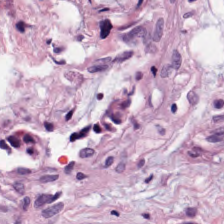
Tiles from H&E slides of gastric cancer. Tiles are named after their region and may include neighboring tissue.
Stroma.
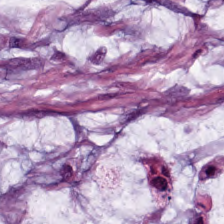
Mucus.
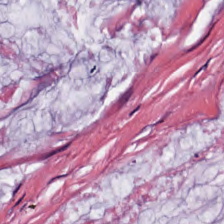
Mucus.
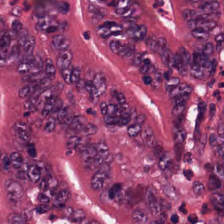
Tumor epithelium.
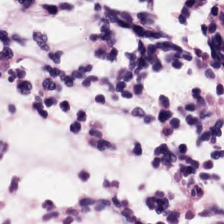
Lymphocyte aggregate.
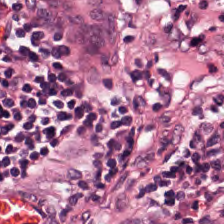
Lymphocyte aggregate.
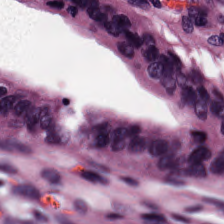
Tumor epithelium.
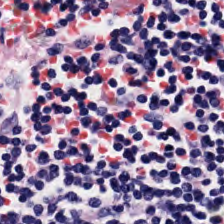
Lymphocyte aggregate.